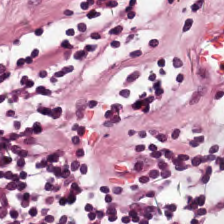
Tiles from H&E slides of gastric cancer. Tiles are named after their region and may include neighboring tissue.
Tissue class: lymphocyte aggregate.
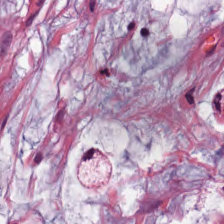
Tissue class: mucus.
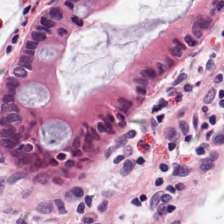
Tissue class: normal mucosa.
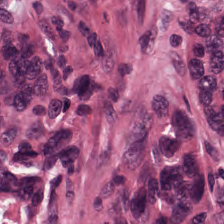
Tissue class: tumor epithelium.
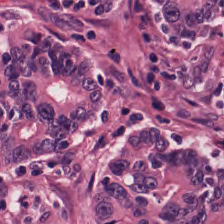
Tissue class: tumor epithelium.
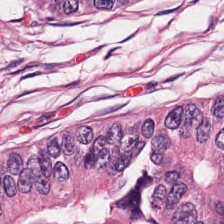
Tissue class: tumor epithelium.